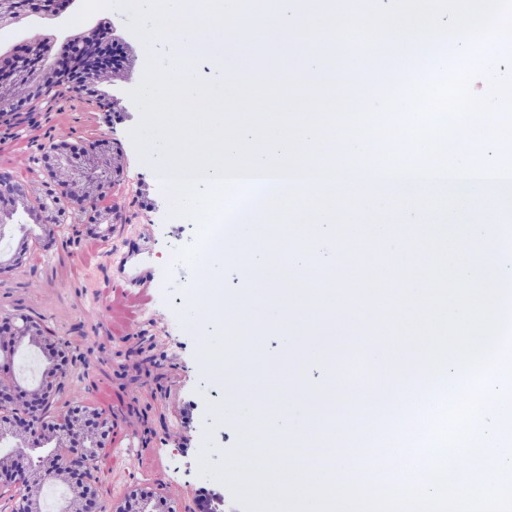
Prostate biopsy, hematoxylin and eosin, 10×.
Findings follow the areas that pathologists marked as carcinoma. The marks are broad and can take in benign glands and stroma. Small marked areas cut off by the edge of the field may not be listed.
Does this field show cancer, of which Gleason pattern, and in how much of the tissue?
Yes: adenocarcinoma, Gleason pattern 3.
Pattern 3 in about 50% of the tissue.